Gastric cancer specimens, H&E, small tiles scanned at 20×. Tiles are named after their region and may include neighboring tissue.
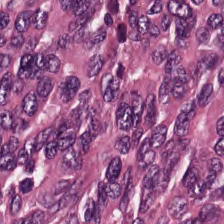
Tumor epithelium.
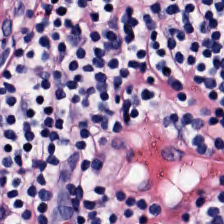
Lymphocyte aggregate.
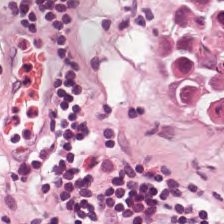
Lymphocyte aggregate.
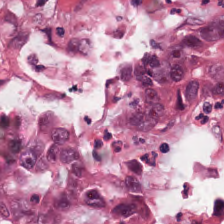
Tumor epithelium.